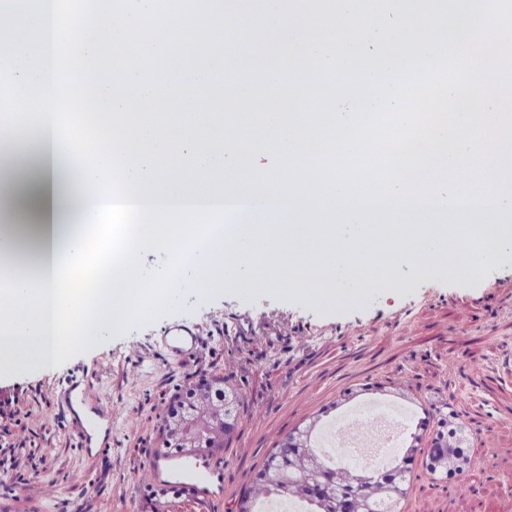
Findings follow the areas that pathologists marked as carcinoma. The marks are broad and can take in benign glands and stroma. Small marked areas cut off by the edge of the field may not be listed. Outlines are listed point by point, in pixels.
Prostate biopsy, hematoxylin and eosin, 10×.
Diagnosis: adenocarcinoma
Gleason pattern 4: about 30% of the tissue
There is a cribriform component.
Pattern 4:
135,511 218,511 216,499 207,491 187,486 169,487 154,474 153,484 142,486
230,378 200,379 181,388 172,398 153,443 150,467 167,457 184,454 208,456 225,441 235,437 245,419 247,405 235,392 235,384
425,397 387,382 346,387 271,443 237,490 234,510 259,511 288,499 303,511 403,511 423,438 432,428
429,388 429,400 437,418 432,434 429,476 440,483 453,483 468,477 469,468 479,449 480,439 473,423 464,412 445,395